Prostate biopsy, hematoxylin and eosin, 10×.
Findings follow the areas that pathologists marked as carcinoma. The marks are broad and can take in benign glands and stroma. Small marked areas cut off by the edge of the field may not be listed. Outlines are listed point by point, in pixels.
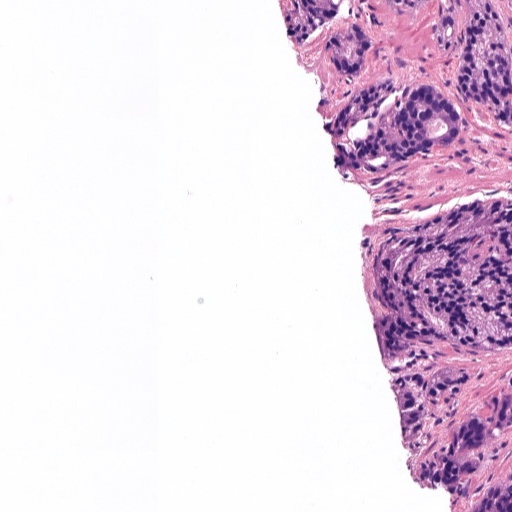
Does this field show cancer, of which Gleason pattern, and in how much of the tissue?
Yes: adenocarcinoma, Gleason pattern 4.
Pattern 4 in nearly all of the tissue.
Cribriform glands are present.
Pattern 4:
292,0 368,199 370,331 403,448 446,511 511,511 511,0